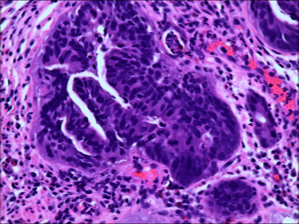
Colorectal mucosa, biopsy, H&E.
Impression: colorectal adenocarcinoma.